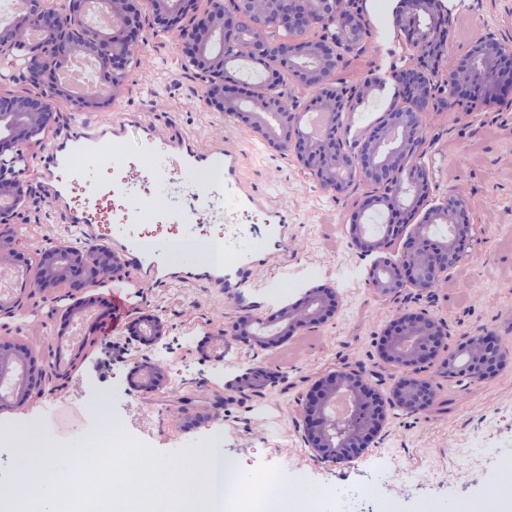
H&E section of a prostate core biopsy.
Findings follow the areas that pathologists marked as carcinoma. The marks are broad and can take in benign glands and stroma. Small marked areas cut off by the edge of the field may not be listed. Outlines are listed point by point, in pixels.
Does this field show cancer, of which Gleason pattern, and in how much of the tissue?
Yes: prostatic adenocarcinoma, Gleason pattern 3.
Pattern 3 in about 85% of the tissue.
Pattern 3:
4,0 0,417 89,364 158,444 264,408 337,480 510,375 510,346 452,352 442,273 469,230 433,187 445,134 511,101 507,30 409,0 362,141 370,0